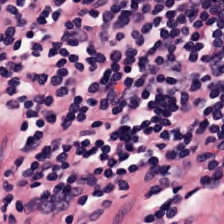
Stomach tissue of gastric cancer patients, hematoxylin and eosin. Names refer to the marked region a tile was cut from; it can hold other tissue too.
Lymphocyte aggregate.
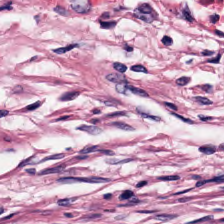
Stroma.
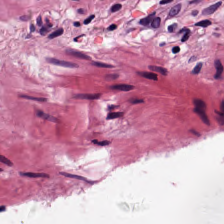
Muscle.
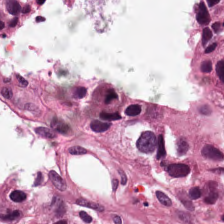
Tumor epithelium.
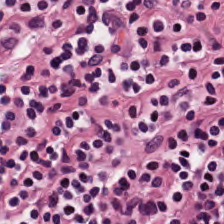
Lymphocyte aggregate.
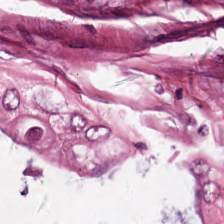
Tumor epithelium.